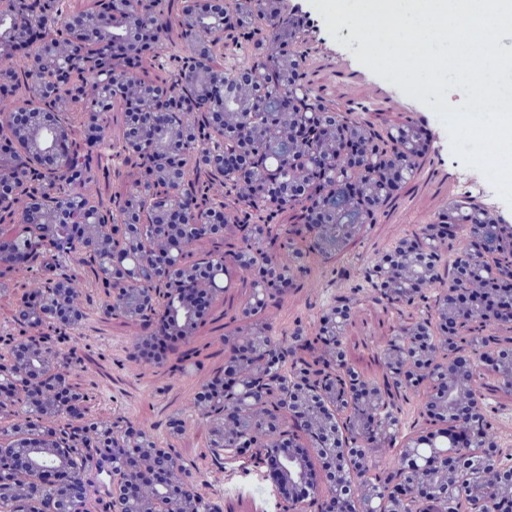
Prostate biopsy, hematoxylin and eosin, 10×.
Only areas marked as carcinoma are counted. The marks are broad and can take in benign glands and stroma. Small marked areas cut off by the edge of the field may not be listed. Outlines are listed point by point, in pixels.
Adenocarcinoma, Gleason pattern 4 in about 90% and pattern 3 in under 5% of the tissue.
Pattern 4:
196,0 171,71 110,110 122,190 3,218 2,380 79,433 103,511 511,511 511,216 300,1
174,0 0,0 0,192 22,170 8,151 11,102 24,92 63,102 103,96 138,60
Pattern 3:
0,444 0,474 16,474 43,486 74,487 82,475 80,454 63,439 27,438